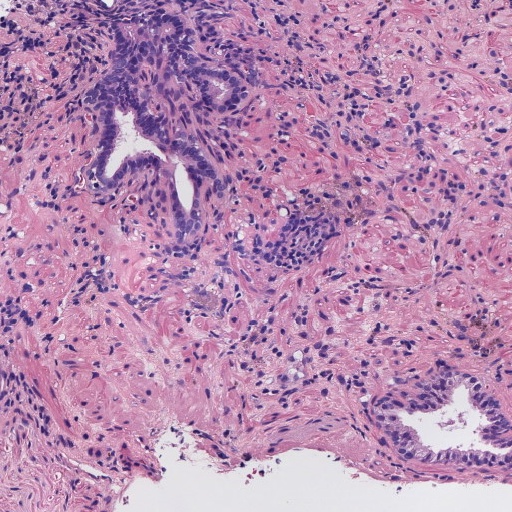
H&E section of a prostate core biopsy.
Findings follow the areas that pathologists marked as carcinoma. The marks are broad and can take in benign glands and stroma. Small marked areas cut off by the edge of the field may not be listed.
No carcinoma. Benign prostate.